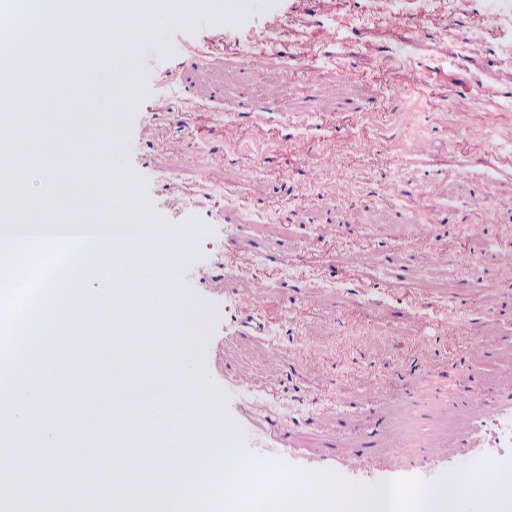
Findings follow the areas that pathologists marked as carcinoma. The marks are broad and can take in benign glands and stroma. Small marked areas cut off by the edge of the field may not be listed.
Prostate needle biopsy, H&E, 10×.
No carcinoma. Benign prostate.